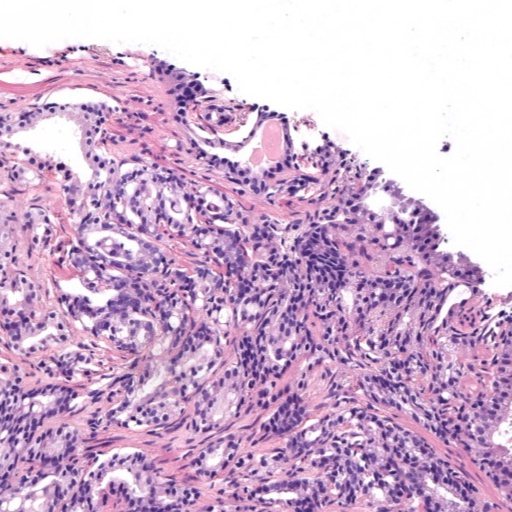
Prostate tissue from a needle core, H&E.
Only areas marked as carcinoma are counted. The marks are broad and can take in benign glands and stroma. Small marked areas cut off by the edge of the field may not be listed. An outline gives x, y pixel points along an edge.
Prostatic adenocarcinoma, Gleason pattern 4 in about 65% of the tissue.
Cribriform pattern: absent.
Pattern 4:
0,287 0,511 477,511 391,357 427,284 388,209 135,153